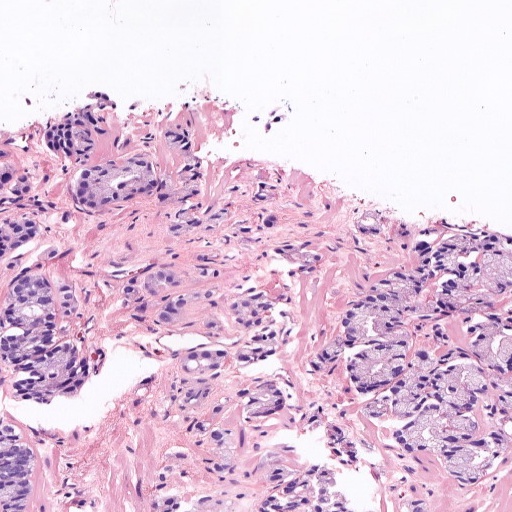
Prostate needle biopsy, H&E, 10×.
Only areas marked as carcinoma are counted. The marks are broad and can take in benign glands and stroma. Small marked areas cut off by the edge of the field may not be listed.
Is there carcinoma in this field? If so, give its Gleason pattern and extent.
Yes: adenocarcinoma, Gleason pattern 4.
Pattern 4 in about 30% of the tissue.
No cribriform glands.